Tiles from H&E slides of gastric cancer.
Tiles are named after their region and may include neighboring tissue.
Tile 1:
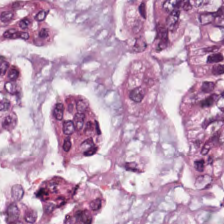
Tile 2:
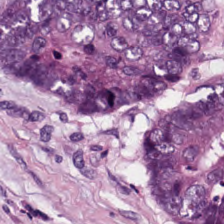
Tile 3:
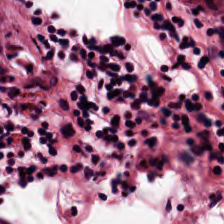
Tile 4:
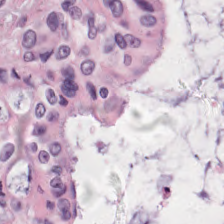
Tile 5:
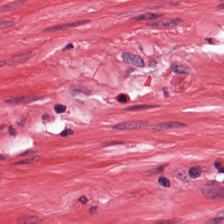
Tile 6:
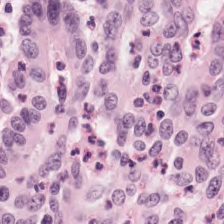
Tile 1: tumor epithelium.
Tile 2: tumor epithelium.
Tile 3: lymphocyte aggregate.
Tile 4: tumor epithelium.
Tile 5: muscle.
Tile 6: tumor epithelium.